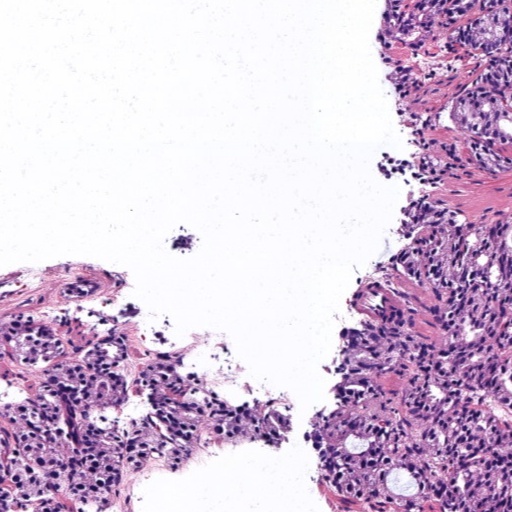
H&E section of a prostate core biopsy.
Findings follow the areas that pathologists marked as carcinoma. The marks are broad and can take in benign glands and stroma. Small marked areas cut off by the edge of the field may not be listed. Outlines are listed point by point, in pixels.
Diagnosis: adenocarcinoma of the prostate
Gleason pattern 4: nearly all of the tissue
Pattern 4:
244,385 196,338 172,340 166,316 143,328 130,280 86,260 49,265 0,292 0,511 120,510 140,477 223,434
389,0 381,58 425,170 390,274 403,321 341,329 313,463 351,511 511,511 511,0